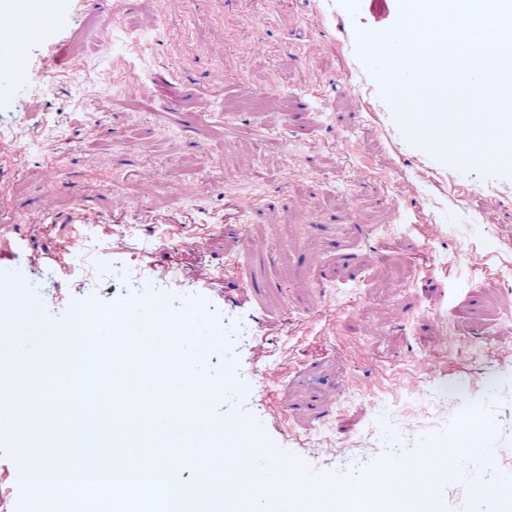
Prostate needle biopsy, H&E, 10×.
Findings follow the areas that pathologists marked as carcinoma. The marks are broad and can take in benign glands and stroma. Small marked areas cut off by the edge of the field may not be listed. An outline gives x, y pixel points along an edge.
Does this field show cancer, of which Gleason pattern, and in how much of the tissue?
Benign prostatic tissue; no carcinoma.